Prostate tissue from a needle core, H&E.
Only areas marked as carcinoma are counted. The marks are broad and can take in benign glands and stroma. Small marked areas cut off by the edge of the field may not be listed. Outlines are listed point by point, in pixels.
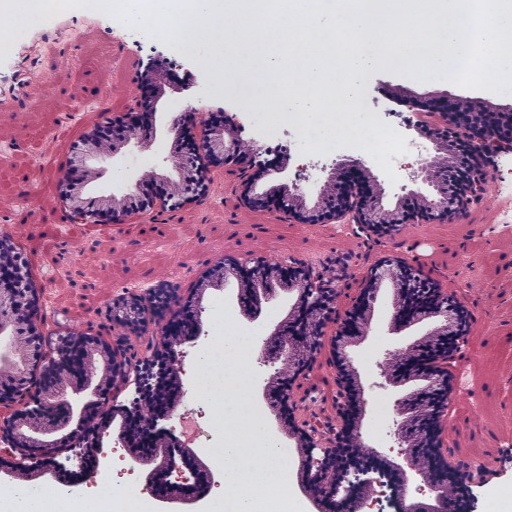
Benign prostatic tissue; no carcinoma.